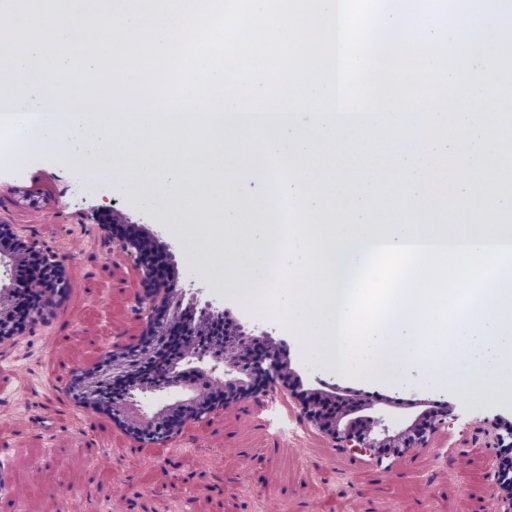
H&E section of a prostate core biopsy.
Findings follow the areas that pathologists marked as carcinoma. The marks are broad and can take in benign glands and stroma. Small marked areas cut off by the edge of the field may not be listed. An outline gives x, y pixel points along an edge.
No carcinoma. Benign prostate.